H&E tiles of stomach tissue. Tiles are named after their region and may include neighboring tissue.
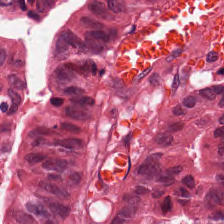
Tissue type: tumor epithelium.
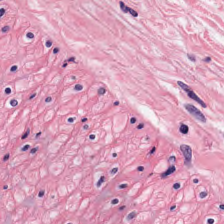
Tissue type: smooth muscle.
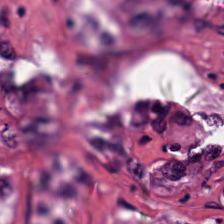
Tissue type: tumor epithelium.
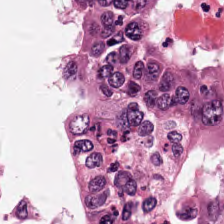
Tissue type: tumor epithelium.